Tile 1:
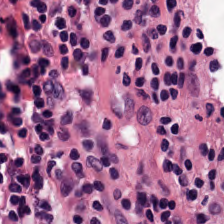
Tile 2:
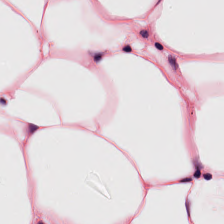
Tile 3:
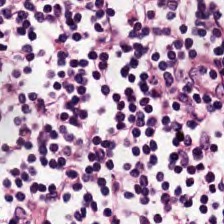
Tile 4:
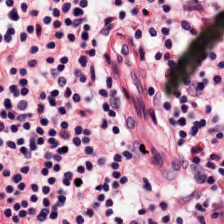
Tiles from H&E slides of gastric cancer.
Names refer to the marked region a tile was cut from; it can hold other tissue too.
Tile 1: lymphocyte aggregate.
Tile 2: adipose tissue.
Tile 3: lymphocyte aggregate.
Tile 4: lymphocyte aggregate.